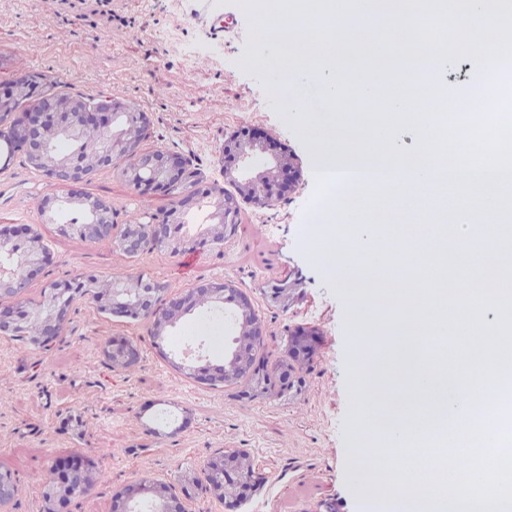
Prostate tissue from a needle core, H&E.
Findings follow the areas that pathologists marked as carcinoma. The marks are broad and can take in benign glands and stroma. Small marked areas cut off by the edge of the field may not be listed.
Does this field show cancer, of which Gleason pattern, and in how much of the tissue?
Yes: adenocarcinoma of the prostate, Gleason pattern 3.
Pattern 3 in about 75% of the tissue.